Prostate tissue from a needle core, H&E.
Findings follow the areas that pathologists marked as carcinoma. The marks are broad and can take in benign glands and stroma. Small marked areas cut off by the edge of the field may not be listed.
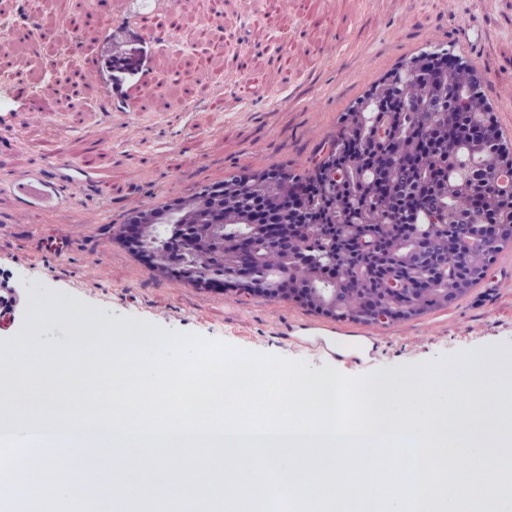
Adenocarcinoma of the prostate, Gleason pattern 4 in about 40% of the tissue.
There is a cribriform component.